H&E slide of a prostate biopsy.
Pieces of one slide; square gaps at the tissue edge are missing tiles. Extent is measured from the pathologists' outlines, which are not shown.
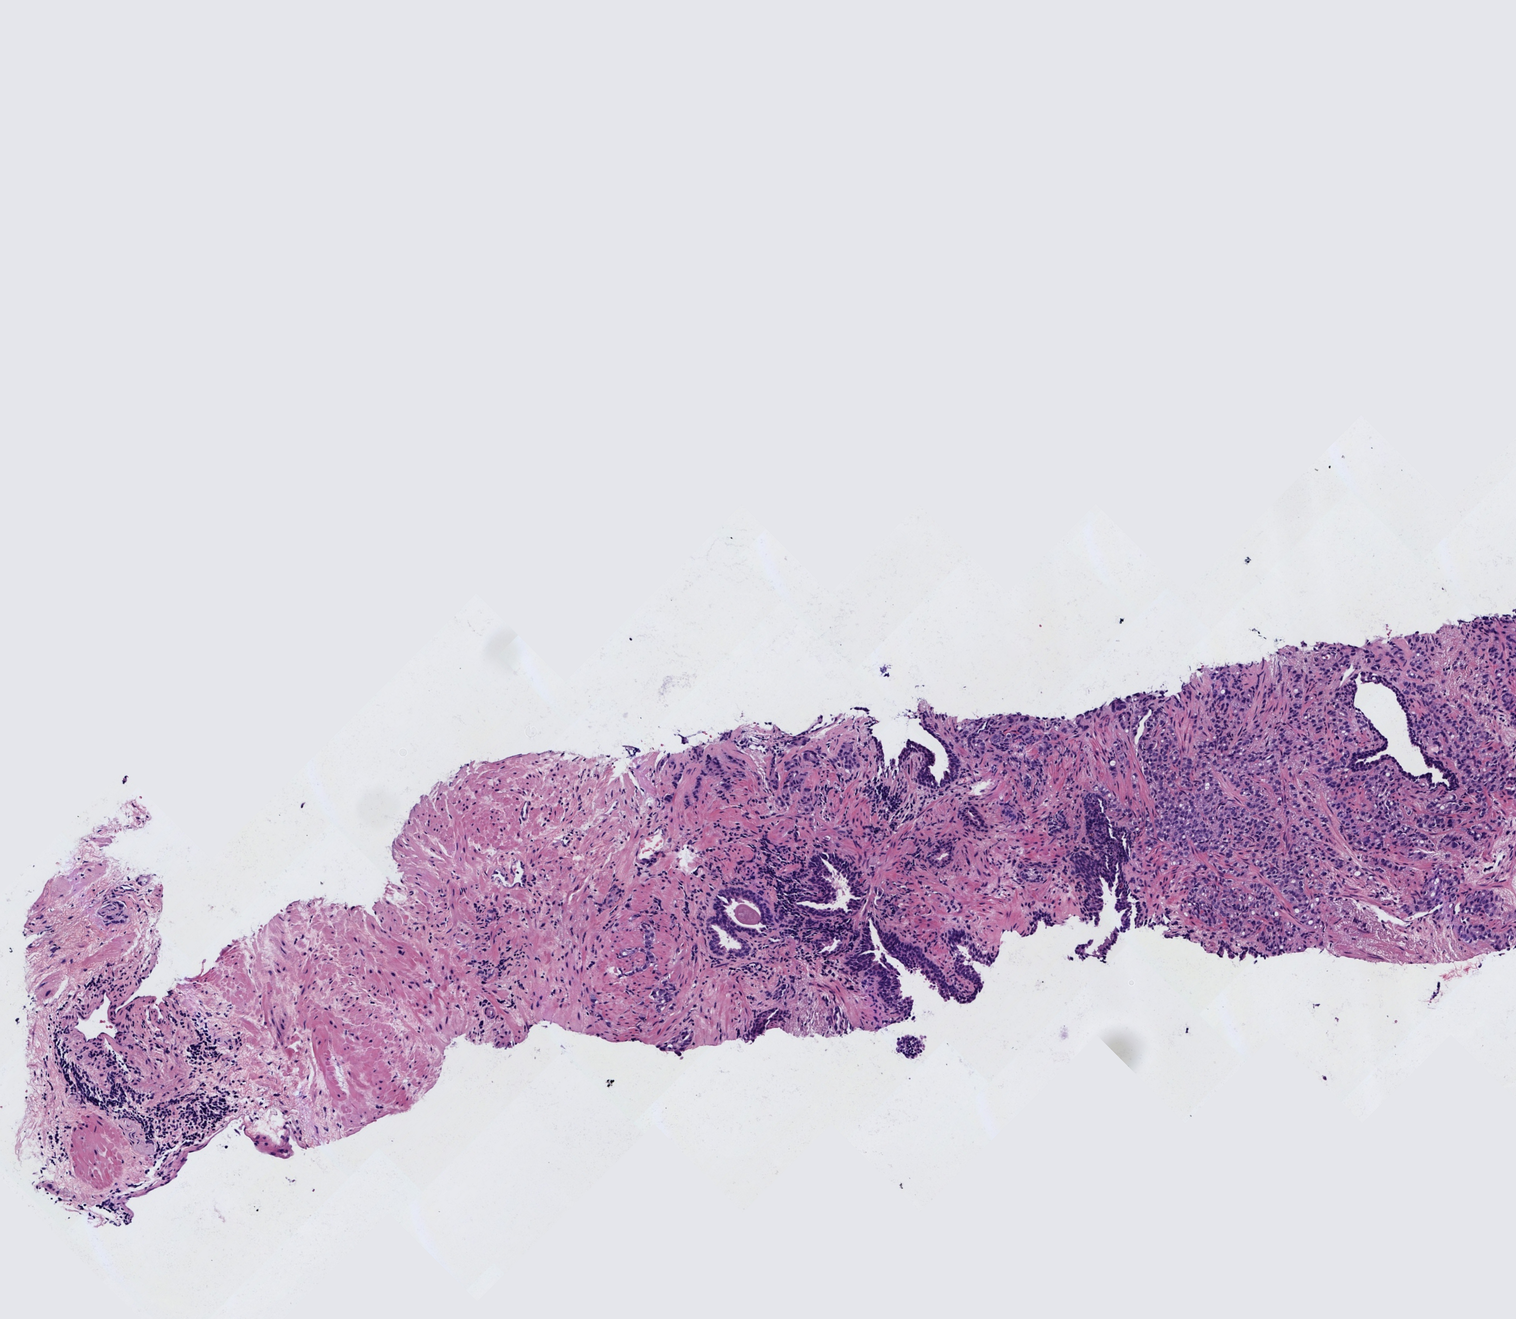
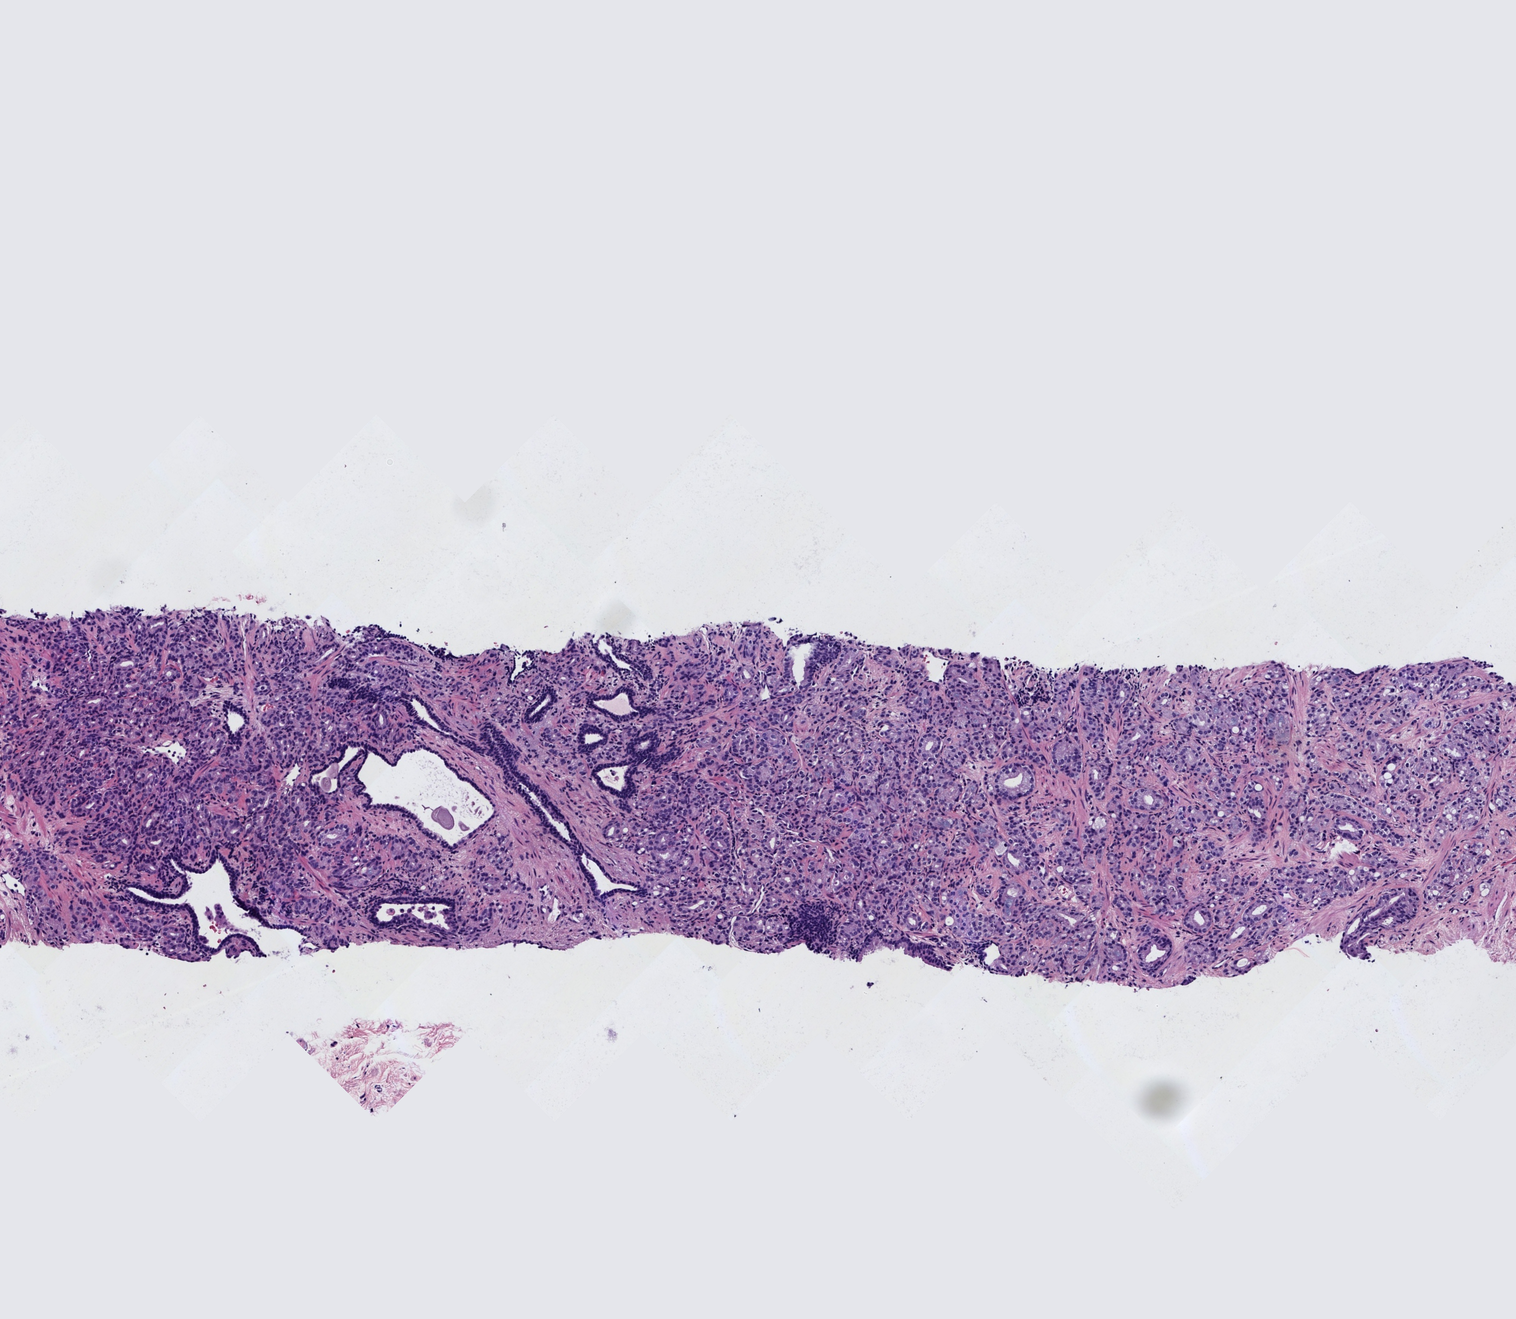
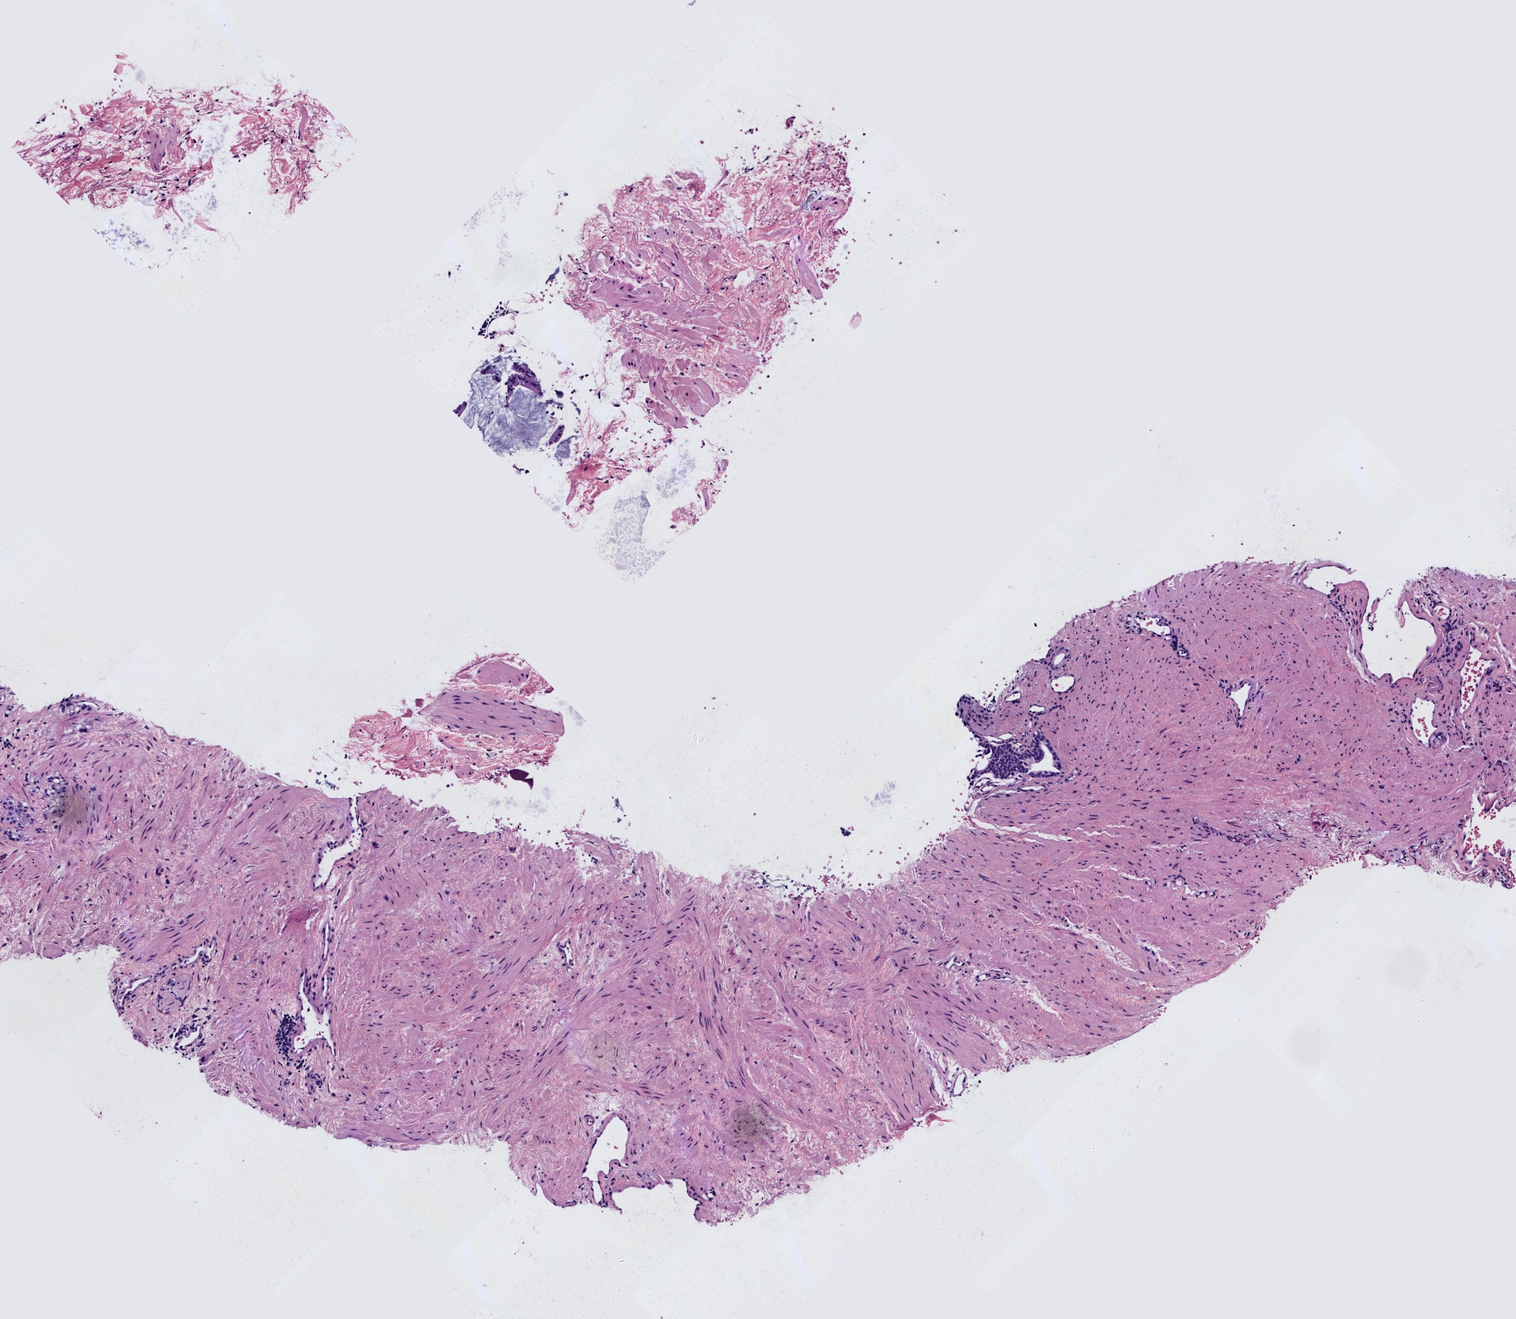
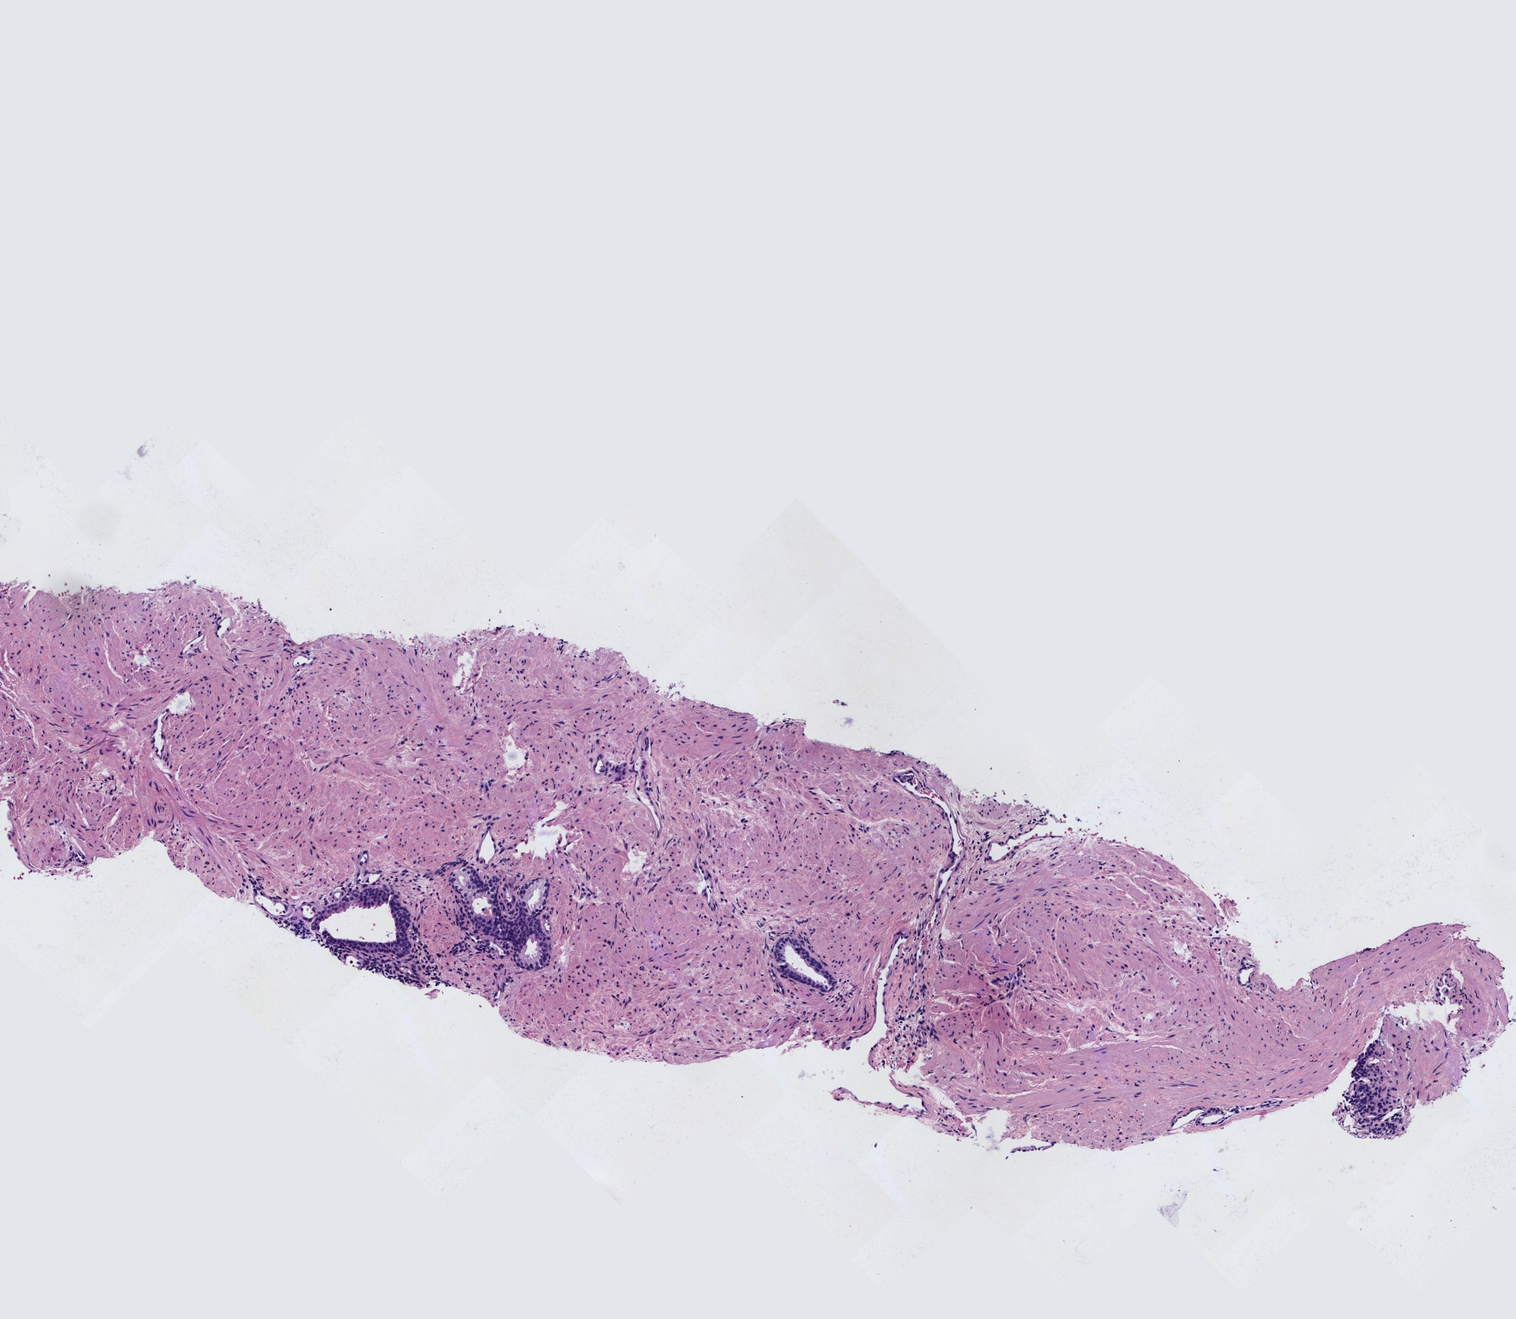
Adenocarcinoma of the prostate, Gleason score 4+5=9, grade group 5.
Carcinoma involves about 20% of the tissue.
Cribriform pattern 4 is present.